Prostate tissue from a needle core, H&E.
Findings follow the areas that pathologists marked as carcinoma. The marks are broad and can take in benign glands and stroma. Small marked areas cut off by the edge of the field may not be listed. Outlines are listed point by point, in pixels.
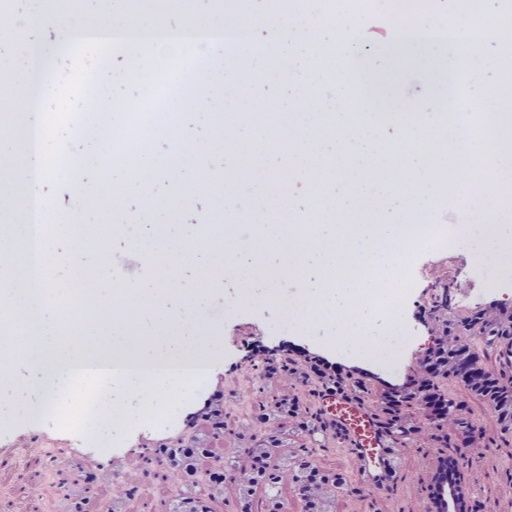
Prostatic adenocarcinoma, Gleason pattern 5 in about 75% and pattern 4 in under 5% of the tissue.
Pattern 5:
511,382 436,329 404,372 420,402 344,387 316,360 266,355 229,374 181,439 141,448 121,472 80,468 8,495 0,511 438,511 428,469 446,452 487,503 471,511 493,511 486,504 502,502 500,467 511,458
Pattern 4:
511,290 503,290 498,295 494,295 479,306 473,316 461,320 461,325 457,329 473,329 474,333 487,333 497,342 501,342 511,333